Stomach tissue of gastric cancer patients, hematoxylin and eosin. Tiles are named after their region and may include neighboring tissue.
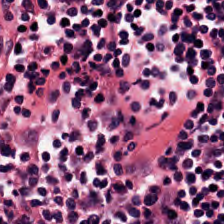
Region of lymphocyte aggregate.